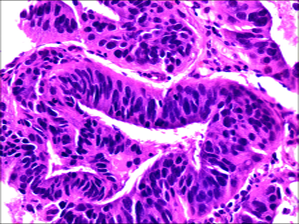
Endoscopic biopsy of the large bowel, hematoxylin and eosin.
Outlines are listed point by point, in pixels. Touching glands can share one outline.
This is adenocarcinoma.
Tumor epithelium:
(21, 13) (35, 46) (0, 70) (0, 181) (39, 220) (298, 223) (298, 62) (259, 0) (73, 0) (78, 27) (61, 0)